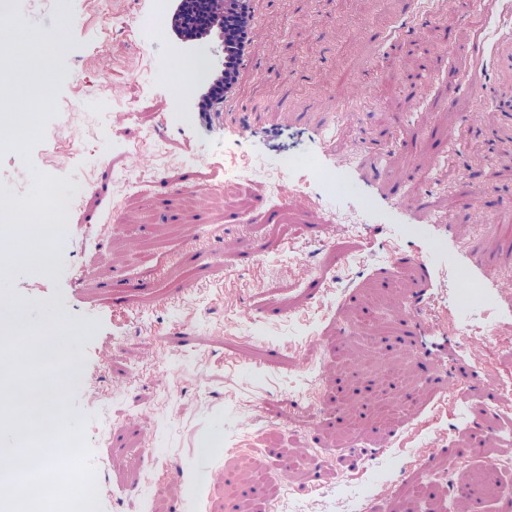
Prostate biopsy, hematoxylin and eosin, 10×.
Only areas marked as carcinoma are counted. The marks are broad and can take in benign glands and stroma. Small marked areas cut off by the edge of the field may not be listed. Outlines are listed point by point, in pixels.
No carcinoma. Benign prostate.